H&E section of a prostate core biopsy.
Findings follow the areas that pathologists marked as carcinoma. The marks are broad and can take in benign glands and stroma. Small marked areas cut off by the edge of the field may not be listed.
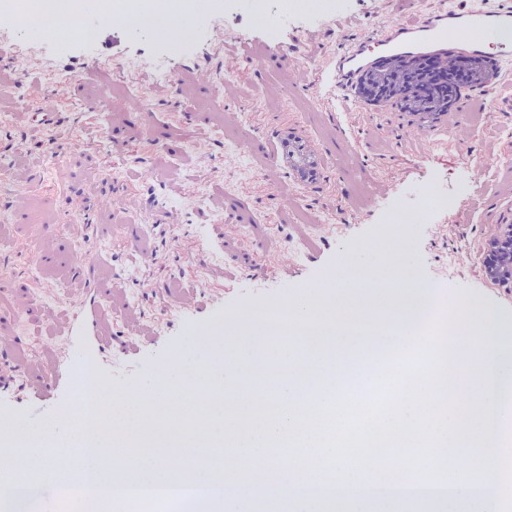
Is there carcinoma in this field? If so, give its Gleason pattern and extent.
Yes: adenocarcinoma of the prostate, Gleason pattern 4.
Pattern 4 in about 5% of the tissue.
Cribriform pattern: absent.